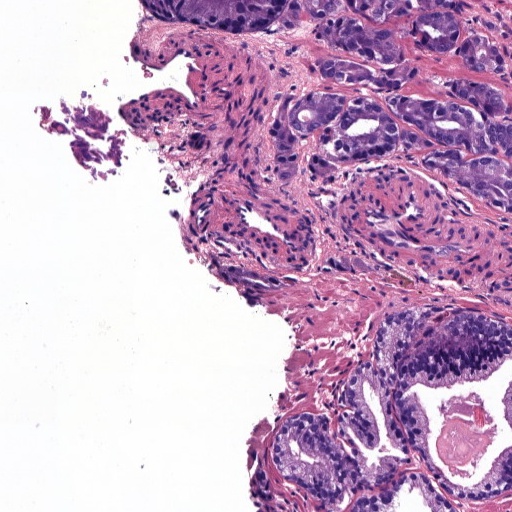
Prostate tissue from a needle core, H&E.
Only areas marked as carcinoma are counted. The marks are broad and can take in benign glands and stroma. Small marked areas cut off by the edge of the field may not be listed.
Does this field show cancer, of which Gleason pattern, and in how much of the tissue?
Yes: adenocarcinoma, Gleason patterns 3, 4 and 5.
Pattern 3 in about 30%, pattern 4 in about 15% and pattern 5 in under 5% of the tissue.